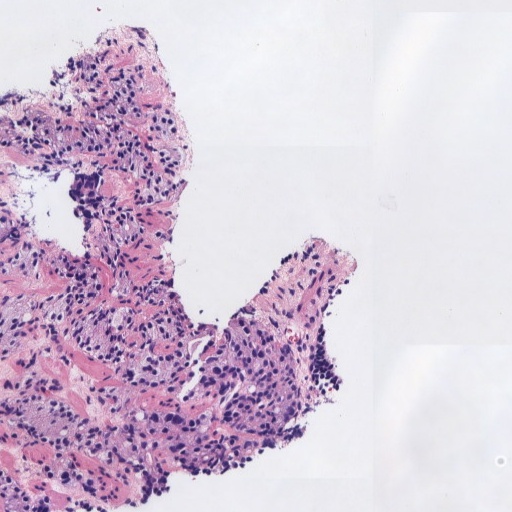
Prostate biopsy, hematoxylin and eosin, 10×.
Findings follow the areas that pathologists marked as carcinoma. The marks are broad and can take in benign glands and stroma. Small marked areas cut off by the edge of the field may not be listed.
Prostatic adenocarcinoma, Gleason pattern 4 in about 75% of the tissue.